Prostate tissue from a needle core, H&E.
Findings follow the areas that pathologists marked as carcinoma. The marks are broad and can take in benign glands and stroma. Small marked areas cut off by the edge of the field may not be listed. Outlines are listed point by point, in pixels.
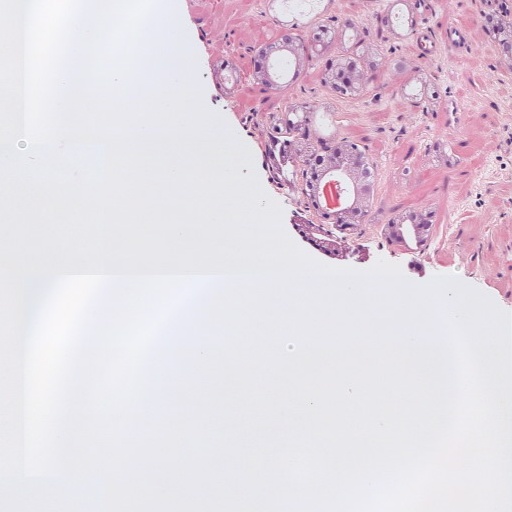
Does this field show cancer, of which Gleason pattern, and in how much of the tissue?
Yes: adenocarcinoma of the prostate, Gleason pattern 4.
Pattern 4 in about 60% of the tissue.
Pattern 4:
(270, 0) (272, 36) (247, 55) (222, 56) (210, 76) (210, 88) (225, 105) (237, 95) (251, 99) (242, 125) (259, 141) (264, 181) (291, 209) (304, 239) (335, 259) (355, 261) (362, 246) (407, 264) (435, 259) (442, 236) (437, 205) (425, 195) (379, 200) (363, 148) (333, 113) (341, 102) (376, 115) (387, 103) (399, 107) (422, 141) (430, 167) (445, 177) (465, 172) (469, 155) (443, 135) (443, 109) (457, 100) (453, 76) (428, 74) (437, 56) (442, 5) (436, 0) (320, 0) (310, 15) (280, 15) (279, 6) (292, 0)